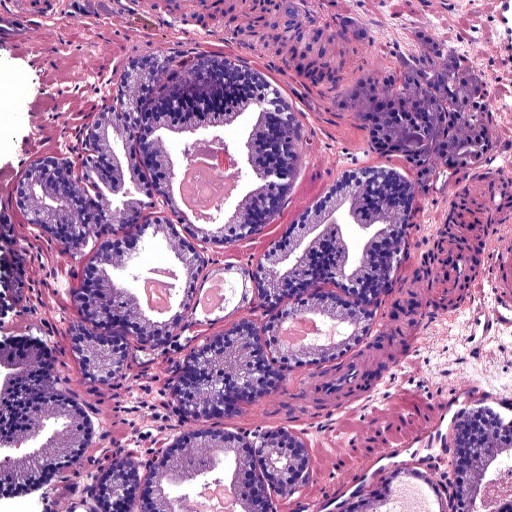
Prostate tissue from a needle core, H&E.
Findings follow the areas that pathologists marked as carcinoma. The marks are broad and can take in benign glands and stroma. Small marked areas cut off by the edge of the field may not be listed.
Diagnosis: adenocarcinoma of the prostate
Gleason pattern 3: about 45% of the tissue
Gleason pattern 4: about 5% of the tissue